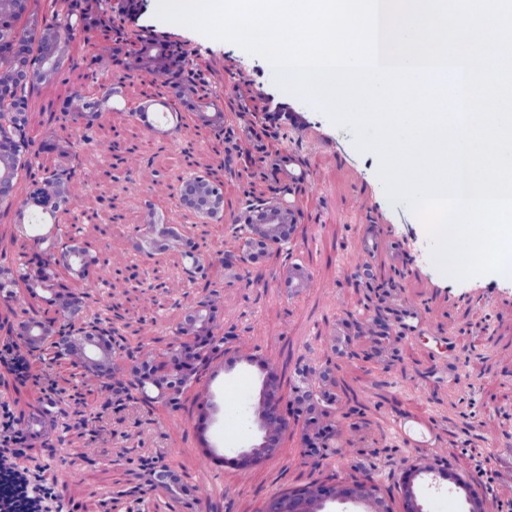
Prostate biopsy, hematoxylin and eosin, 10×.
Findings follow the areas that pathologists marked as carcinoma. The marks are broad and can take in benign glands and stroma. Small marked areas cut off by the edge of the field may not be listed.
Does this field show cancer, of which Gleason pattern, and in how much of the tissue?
Yes: adenocarcinoma of the prostate, Gleason pattern 4.
Pattern 4 in about 85% of the tissue.
No cribriform glands.